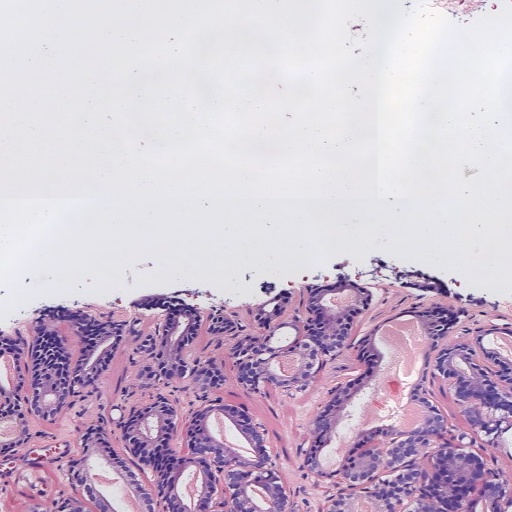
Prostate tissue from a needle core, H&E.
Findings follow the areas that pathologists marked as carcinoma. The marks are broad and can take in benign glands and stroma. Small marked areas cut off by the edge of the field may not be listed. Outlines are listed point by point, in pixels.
Prostatic adenocarcinoma, Gleason pattern 3 in about 85% of the tissue.
Pattern 3:
(511, 334) (373, 283) (0, 370) (0, 511) (511, 511)